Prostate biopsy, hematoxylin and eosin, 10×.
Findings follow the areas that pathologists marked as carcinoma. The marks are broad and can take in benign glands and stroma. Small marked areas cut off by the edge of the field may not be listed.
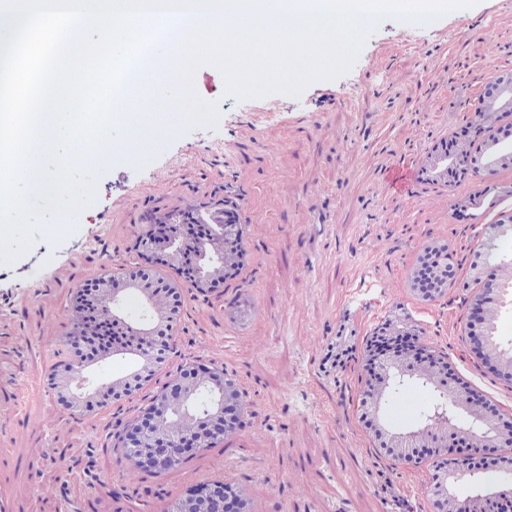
Adenocarcinoma of the prostate, Gleason pattern 4 in about 55% of the tissue.